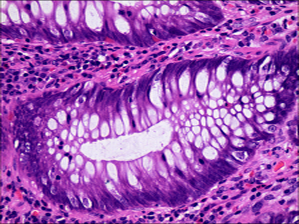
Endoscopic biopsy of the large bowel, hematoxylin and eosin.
Impression: low-grade intraepithelial neoplasia.